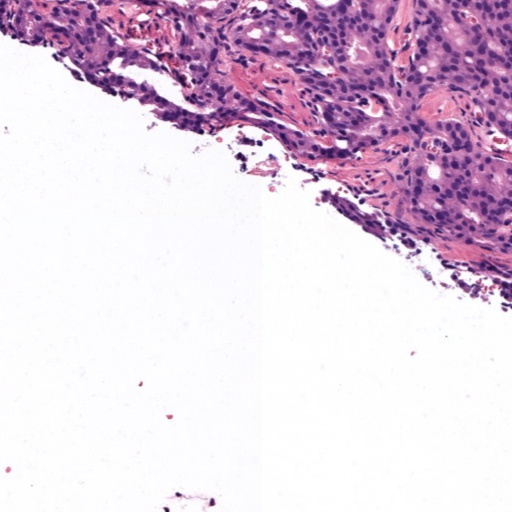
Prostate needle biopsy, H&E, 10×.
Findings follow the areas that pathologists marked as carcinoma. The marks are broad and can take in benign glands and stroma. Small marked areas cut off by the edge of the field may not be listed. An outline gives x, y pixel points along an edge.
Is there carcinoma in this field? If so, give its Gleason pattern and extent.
Yes: adenocarcinoma of the prostate, Gleason pattern 4.
Pattern 4 in about 50% of the tissue.
There is a cribriform component.
Pattern 4:
234,6 228,48 289,63 302,79 309,133 346,145 405,141 394,189 415,232 453,249 511,256 511,0 410,0 411,66 400,84 387,45 402,0